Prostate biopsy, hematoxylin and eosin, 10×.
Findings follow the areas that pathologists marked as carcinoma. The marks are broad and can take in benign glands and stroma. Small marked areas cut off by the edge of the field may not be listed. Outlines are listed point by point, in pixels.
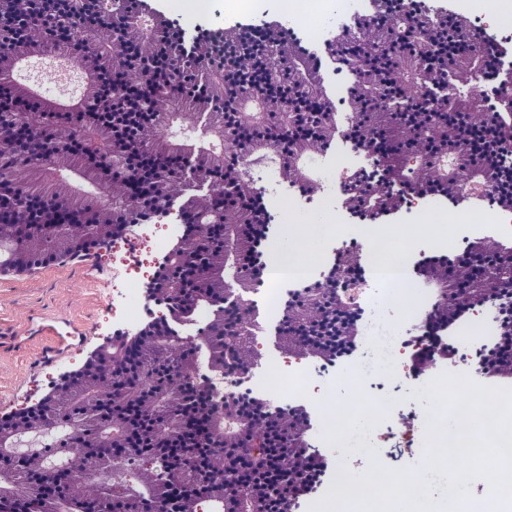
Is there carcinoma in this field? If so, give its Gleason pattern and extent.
Yes: adenocarcinoma of the prostate, Gleason pattern 4.
Pattern 4 in about 60% of the tissue.
Cribriform glands are present.
Pattern 4:
0,0 0,274 44,270 139,217 181,232 139,330 0,405 0,511 292,510 326,479 298,407 253,405 245,383 269,196 313,197 331,122 305,47 254,26 180,57 179,34 136,3